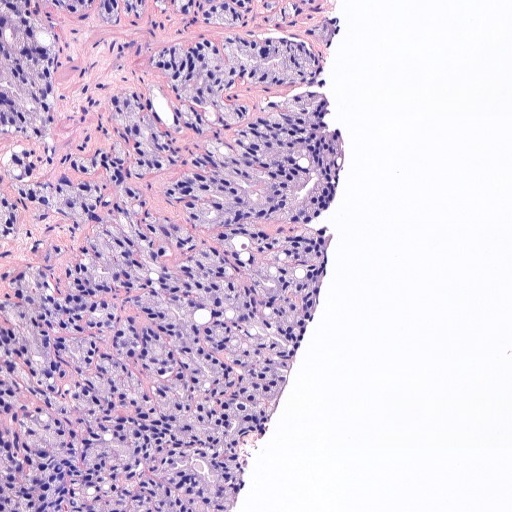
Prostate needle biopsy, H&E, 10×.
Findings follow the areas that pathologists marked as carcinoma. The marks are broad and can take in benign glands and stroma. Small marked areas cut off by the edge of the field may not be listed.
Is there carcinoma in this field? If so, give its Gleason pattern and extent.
Yes: adenocarcinoma, Gleason pattern 4.
Pattern 4 in under 5% of the tissue.
No cribriform glands.